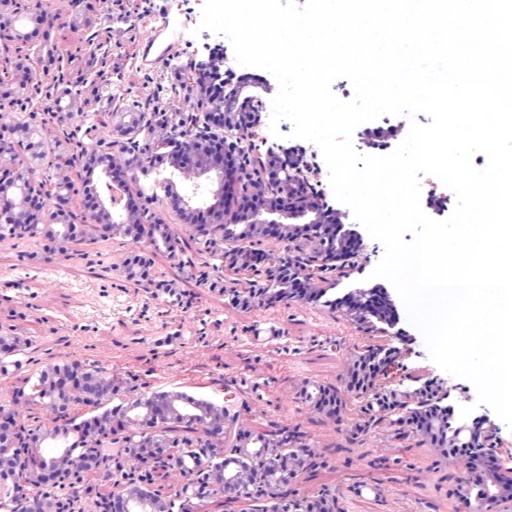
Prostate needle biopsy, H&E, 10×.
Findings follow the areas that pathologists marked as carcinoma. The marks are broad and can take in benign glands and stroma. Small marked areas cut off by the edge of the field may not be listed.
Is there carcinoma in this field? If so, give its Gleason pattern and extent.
Yes: adenocarcinoma, Gleason pattern 4.
Pattern 4 in about 30% of the tissue.
Cribriform pattern: absent.